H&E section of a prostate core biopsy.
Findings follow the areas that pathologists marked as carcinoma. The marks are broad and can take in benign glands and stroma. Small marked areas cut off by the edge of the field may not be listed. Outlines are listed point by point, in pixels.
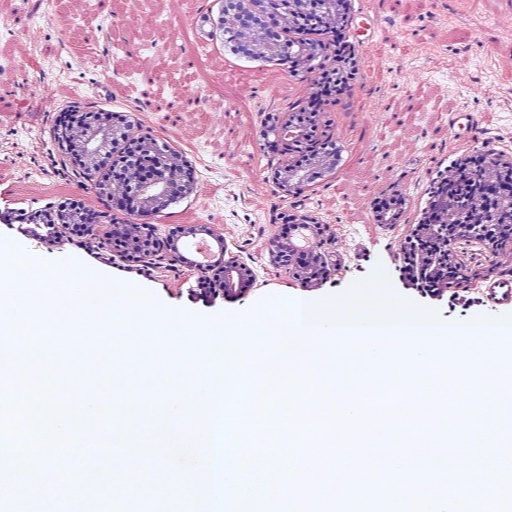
Prostatic adenocarcinoma, Gleason pattern 3 in about 60% of the tissue.
Pattern 3:
0,126 0,225 37,247 92,254 184,295 362,274 383,253 399,285 424,300 511,299 511,132 470,134 410,176 369,163 343,135 360,77 345,0 200,0 224,100 261,183 250,220 207,216 193,157 115,98 56,95 27,138